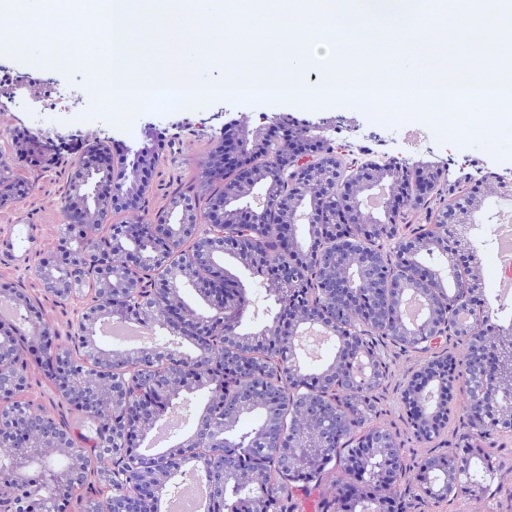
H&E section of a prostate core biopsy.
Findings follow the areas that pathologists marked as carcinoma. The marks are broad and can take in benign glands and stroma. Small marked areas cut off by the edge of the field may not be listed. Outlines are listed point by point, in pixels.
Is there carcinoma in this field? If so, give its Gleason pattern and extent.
Yes: prostatic adenocarcinoma, Gleason pattern 3.
Pattern 3 in nearly all of the tissue.
Pattern 3:
0,68 0,511 511,511 511,165 236,110 136,141 29,125 19,95 85,97